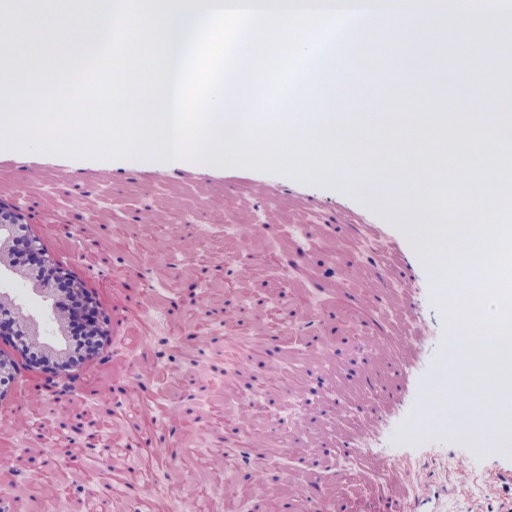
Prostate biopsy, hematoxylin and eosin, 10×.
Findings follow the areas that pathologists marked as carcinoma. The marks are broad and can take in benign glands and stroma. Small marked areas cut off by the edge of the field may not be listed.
No carcinoma. Benign prostate.